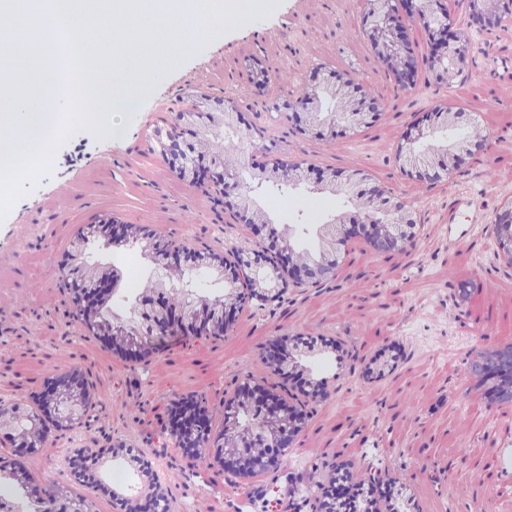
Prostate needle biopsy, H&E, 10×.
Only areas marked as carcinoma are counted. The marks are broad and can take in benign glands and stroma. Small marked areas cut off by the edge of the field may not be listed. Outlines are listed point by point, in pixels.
Prostatic adenocarcinoma, Gleason pattern 3 in about 75% of the tissue.
Pattern 3:
511,0 350,0 379,86 310,61 297,105 292,28 242,39 235,87 194,92 147,144 163,187 239,231 179,238 103,210 75,232 59,290 94,343 33,399 77,447 0,450 14,483 0,511 431,511 389,437 329,425 348,395 412,393 426,338 323,340 305,304 343,290 358,250 393,295 418,280 483,319 493,236 511,271
511,332 473,347 471,352 471,394 478,403 488,407 511,409